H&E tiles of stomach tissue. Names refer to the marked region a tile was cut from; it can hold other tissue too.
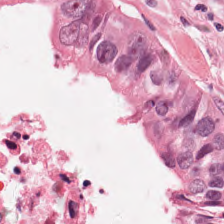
Tissue class: tumor epithelium.
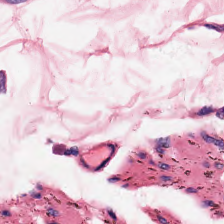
Tissue class: smooth muscle.
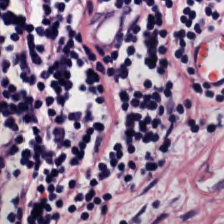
Tissue class: lymphocyte aggregate.
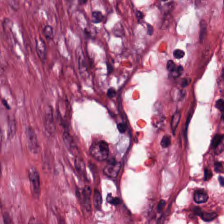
Tissue class: stroma.
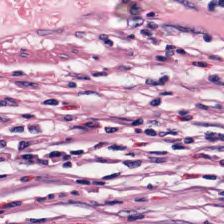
Tissue class: stroma.
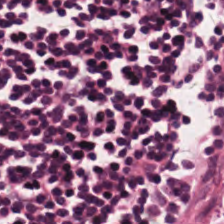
Tissue class: lymphocyte aggregate.